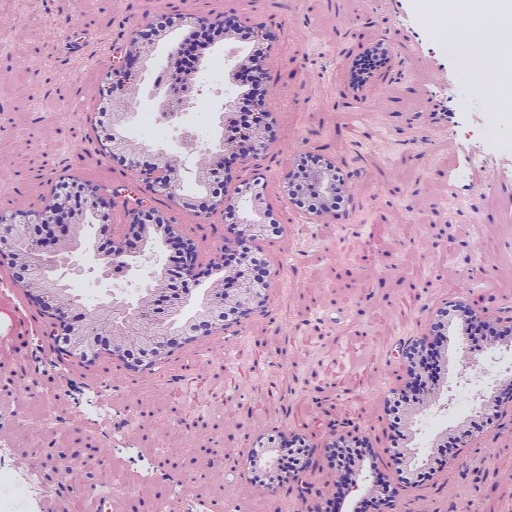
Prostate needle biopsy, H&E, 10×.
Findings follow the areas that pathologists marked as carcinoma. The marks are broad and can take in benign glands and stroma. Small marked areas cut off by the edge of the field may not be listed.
No carcinoma. Benign prostate.